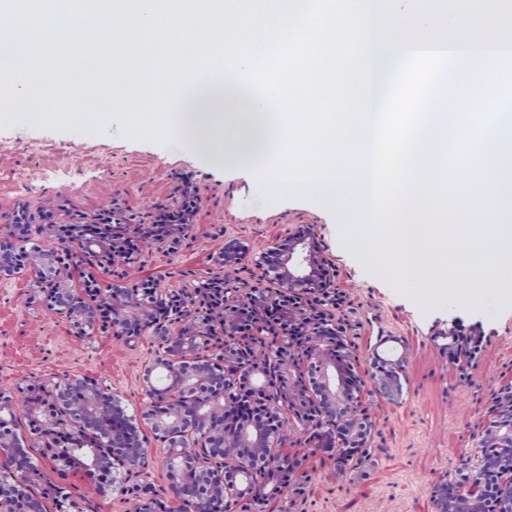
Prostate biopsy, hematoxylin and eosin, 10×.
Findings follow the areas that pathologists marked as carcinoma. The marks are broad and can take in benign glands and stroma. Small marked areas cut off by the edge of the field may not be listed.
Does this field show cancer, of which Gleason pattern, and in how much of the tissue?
Yes: adenocarcinoma of the prostate, Gleason pattern 4.
Pattern 4 in about 85% of the tissue.